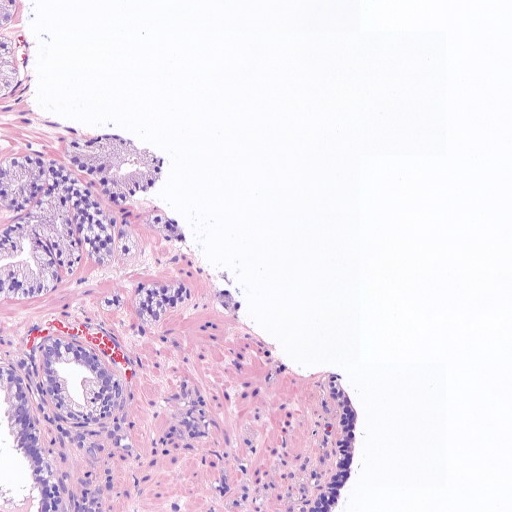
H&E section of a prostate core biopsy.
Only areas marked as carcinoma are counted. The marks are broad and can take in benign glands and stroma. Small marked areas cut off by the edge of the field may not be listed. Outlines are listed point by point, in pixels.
Prostatic adenocarcinoma, Gleason pattern 3 in about 25% of the tissue.
Pattern 3:
0,0 0,305 21,305 68,287 113,252 123,217 149,197 166,160 117,131 53,139 12,131 32,43 24,32 26,0